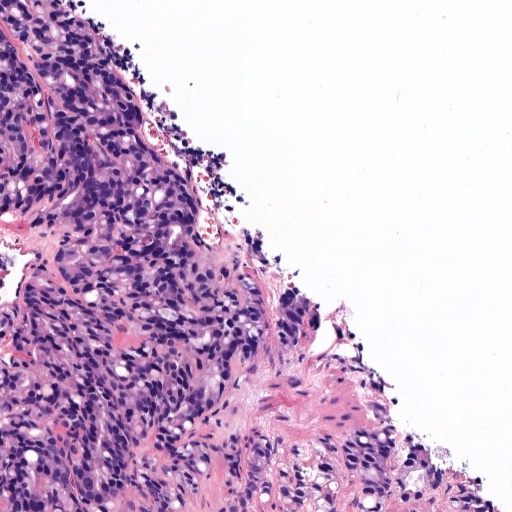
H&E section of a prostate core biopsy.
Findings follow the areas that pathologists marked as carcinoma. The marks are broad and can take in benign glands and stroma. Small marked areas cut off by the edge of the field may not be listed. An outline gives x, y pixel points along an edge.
Adenocarcinoma of the prostate, Gleason pattern 4 in under 5% of the tissue.
Pattern 4:
(0, 32) (0, 177) (14, 182) (32, 159) (30, 133) (47, 158) (54, 143) (55, 117) (47, 93)